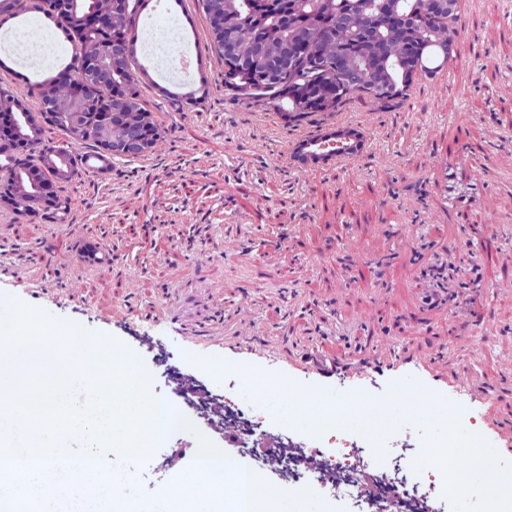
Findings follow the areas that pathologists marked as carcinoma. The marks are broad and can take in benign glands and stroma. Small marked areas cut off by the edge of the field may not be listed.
Prostate tissue from a needle core, H&E.
Prostatic adenocarcinoma, Gleason pattern 4 in about 20% and pattern 3 in under 5% of the tissue.
There is a cribriform component.